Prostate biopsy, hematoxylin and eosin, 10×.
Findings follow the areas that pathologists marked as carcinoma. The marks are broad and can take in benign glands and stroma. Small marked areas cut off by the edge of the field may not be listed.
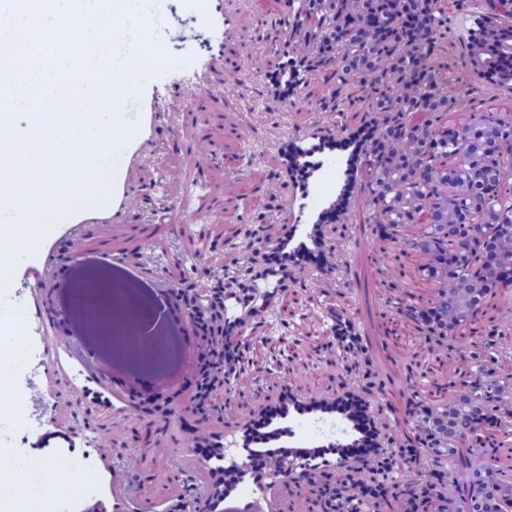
Diagnosis: prostatic adenocarcinoma
Gleason pattern 4: about 25% of the tissue